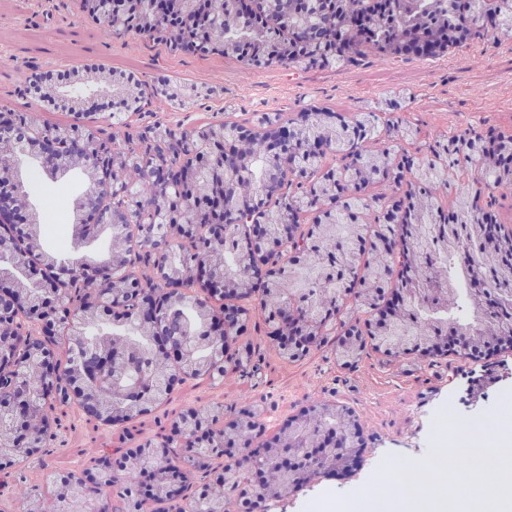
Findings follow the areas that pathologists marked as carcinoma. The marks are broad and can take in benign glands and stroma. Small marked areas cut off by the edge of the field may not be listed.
Prostate needle biopsy, H&E, 10×.
Prostatic adenocarcinoma, Gleason pattern 4 in nearly all of the tissue.
No cribriform glands.